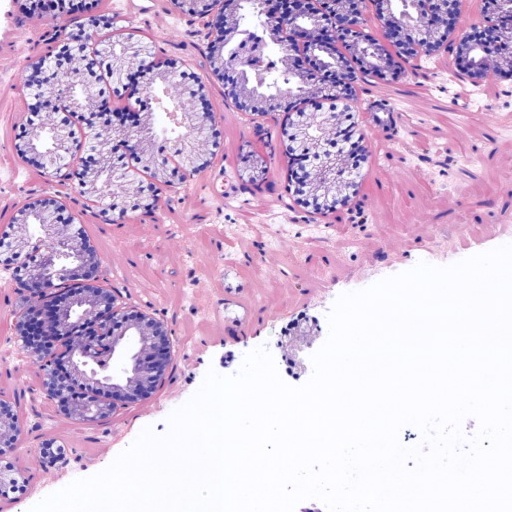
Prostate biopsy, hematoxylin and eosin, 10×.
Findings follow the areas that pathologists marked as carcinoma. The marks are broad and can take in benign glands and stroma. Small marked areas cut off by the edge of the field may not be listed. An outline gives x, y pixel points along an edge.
Adenocarcinoma, Gleason pattern 3 in about 70% of the tissue.
Pattern 3:
0,511 102,445 180,360 180,330 113,284 116,219 216,173 289,223 376,223 393,145 416,129 405,84 432,58 511,84 511,0 6,0